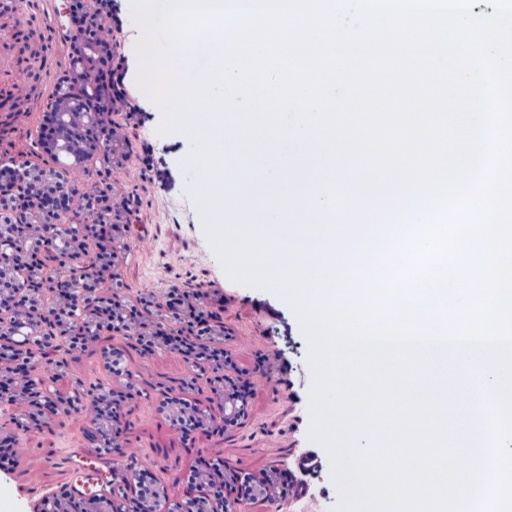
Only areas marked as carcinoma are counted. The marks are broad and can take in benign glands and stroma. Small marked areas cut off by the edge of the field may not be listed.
H&E section of a prostate core biopsy.
Adenocarcinoma of the prostate, Gleason pattern 4 in nearly all of the tissue.